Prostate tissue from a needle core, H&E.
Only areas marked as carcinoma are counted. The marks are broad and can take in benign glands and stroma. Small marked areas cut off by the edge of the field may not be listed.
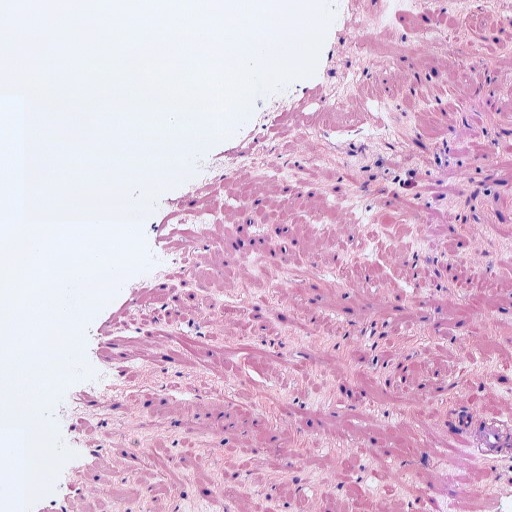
Benign prostatic tissue; no carcinoma.